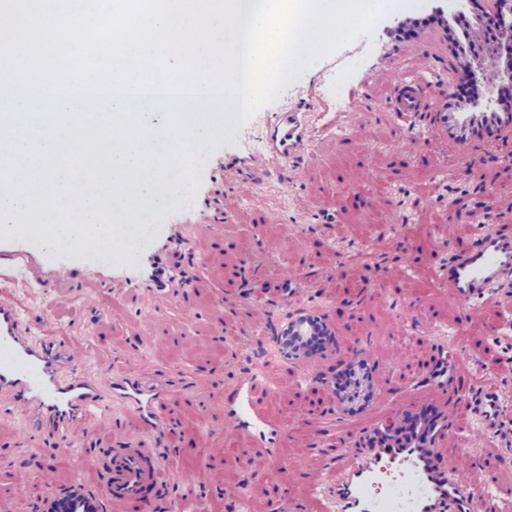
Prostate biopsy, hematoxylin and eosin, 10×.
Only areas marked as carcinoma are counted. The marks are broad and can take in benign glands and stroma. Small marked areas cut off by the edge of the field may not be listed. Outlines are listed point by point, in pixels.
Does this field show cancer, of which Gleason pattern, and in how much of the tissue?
Benign prostatic tissue; no carcinoma.